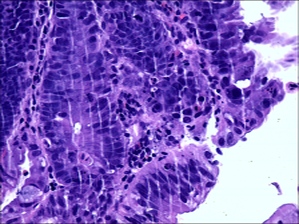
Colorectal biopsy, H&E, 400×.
The findings are those of adenocarcinoma.